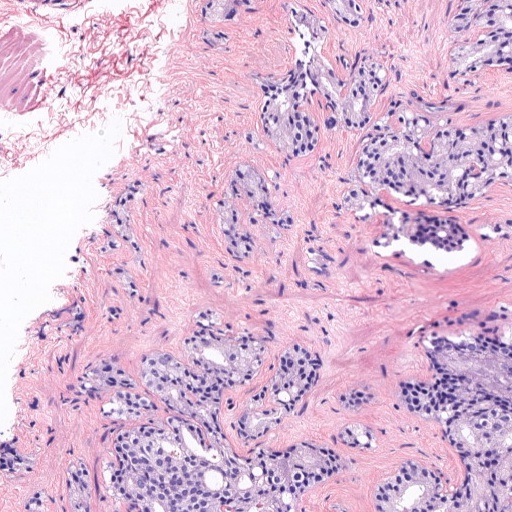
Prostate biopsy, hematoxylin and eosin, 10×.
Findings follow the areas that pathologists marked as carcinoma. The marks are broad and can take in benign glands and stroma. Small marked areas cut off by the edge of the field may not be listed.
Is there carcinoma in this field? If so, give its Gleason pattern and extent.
Yes: adenocarcinoma, Gleason pattern 4.
Pattern 4 in about 25% of the tissue.
There is a cribriform component.